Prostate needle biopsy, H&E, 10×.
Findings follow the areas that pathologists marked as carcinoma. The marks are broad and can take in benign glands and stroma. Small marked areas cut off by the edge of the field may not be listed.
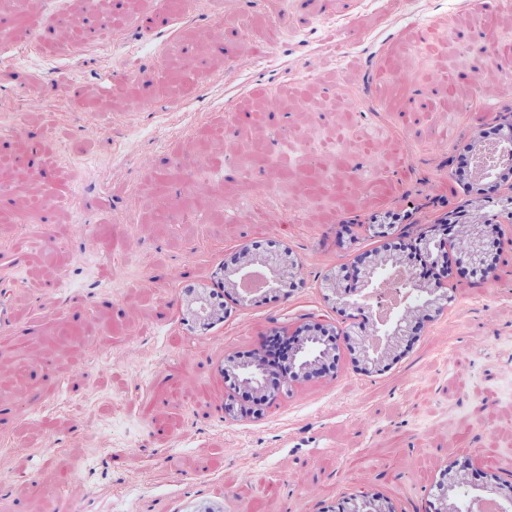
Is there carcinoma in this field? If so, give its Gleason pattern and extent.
Yes: prostatic adenocarcinoma, Gleason pattern 3.
Pattern 3 in about 15% of the tissue.